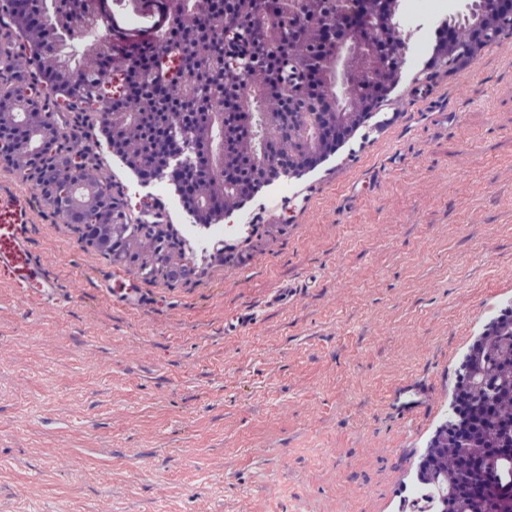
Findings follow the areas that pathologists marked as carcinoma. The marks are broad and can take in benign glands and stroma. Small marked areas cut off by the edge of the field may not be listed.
Prostate tissue from a needle core, H&E.
Diagnosis: prostatic adenocarcinoma
Gleason pattern 4: about 35% of the tissue
There is a cribriform component.